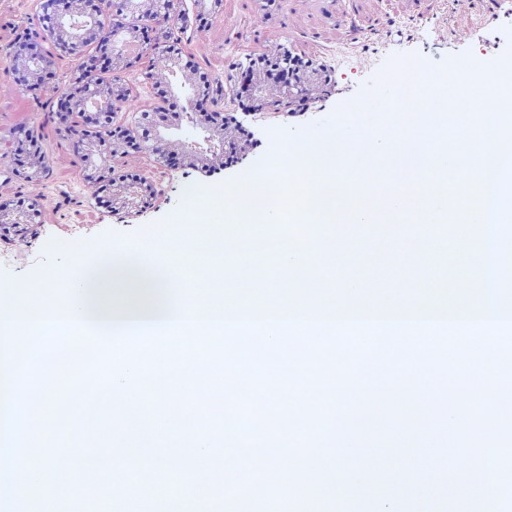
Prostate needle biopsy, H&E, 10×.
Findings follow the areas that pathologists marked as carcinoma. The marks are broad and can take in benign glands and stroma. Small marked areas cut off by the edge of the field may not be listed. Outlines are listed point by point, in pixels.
Diagnosis: prostatic adenocarcinoma
Gleason pattern 3: nearly all of the tissue
Pattern 3:
0,257 25,267 46,231 157,214 179,180 259,149 258,122 320,114 388,47 496,51 489,25 511,20 511,0 0,0